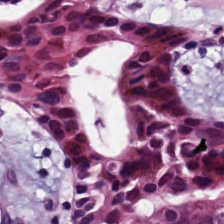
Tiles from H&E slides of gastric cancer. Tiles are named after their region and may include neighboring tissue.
Tissue type: tumor epithelium.
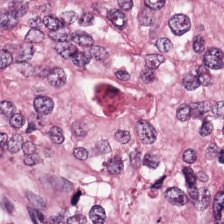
Tissue type: tumor epithelium.
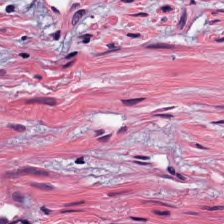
Tissue type: stroma.
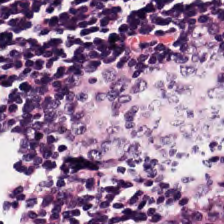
Tissue type: lymphocyte aggregate.
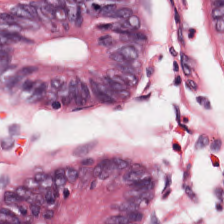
Tissue type: tumor epithelium.
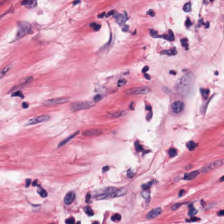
Tissue type: smooth muscle.